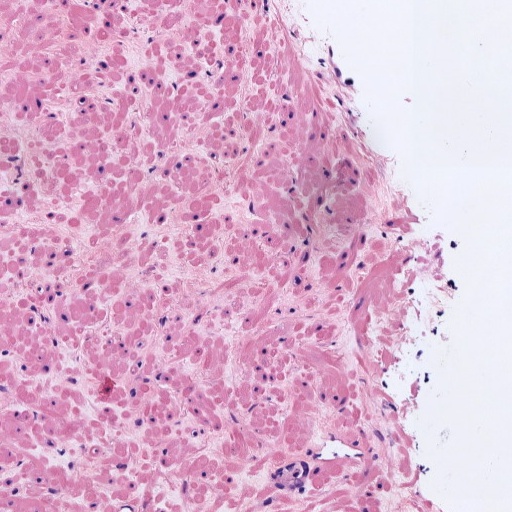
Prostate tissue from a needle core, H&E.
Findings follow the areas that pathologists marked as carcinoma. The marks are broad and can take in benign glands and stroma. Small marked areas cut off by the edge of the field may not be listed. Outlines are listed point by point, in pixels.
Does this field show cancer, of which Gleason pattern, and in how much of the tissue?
No carcinoma. Benign prostate.